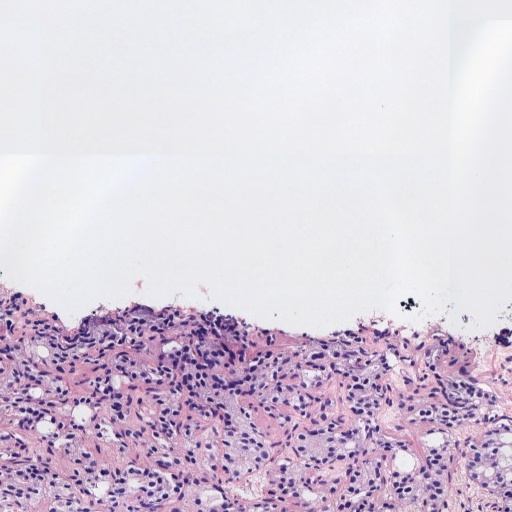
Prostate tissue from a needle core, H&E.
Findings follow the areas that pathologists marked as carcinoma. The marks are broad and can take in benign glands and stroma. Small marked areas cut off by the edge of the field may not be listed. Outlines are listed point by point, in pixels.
Prostatic adenocarcinoma, Gleason pattern 4 in about 85% of the tissue.
Cribriform pattern: absent.
Pattern 4:
0,329 0,511 511,511 506,353 354,363